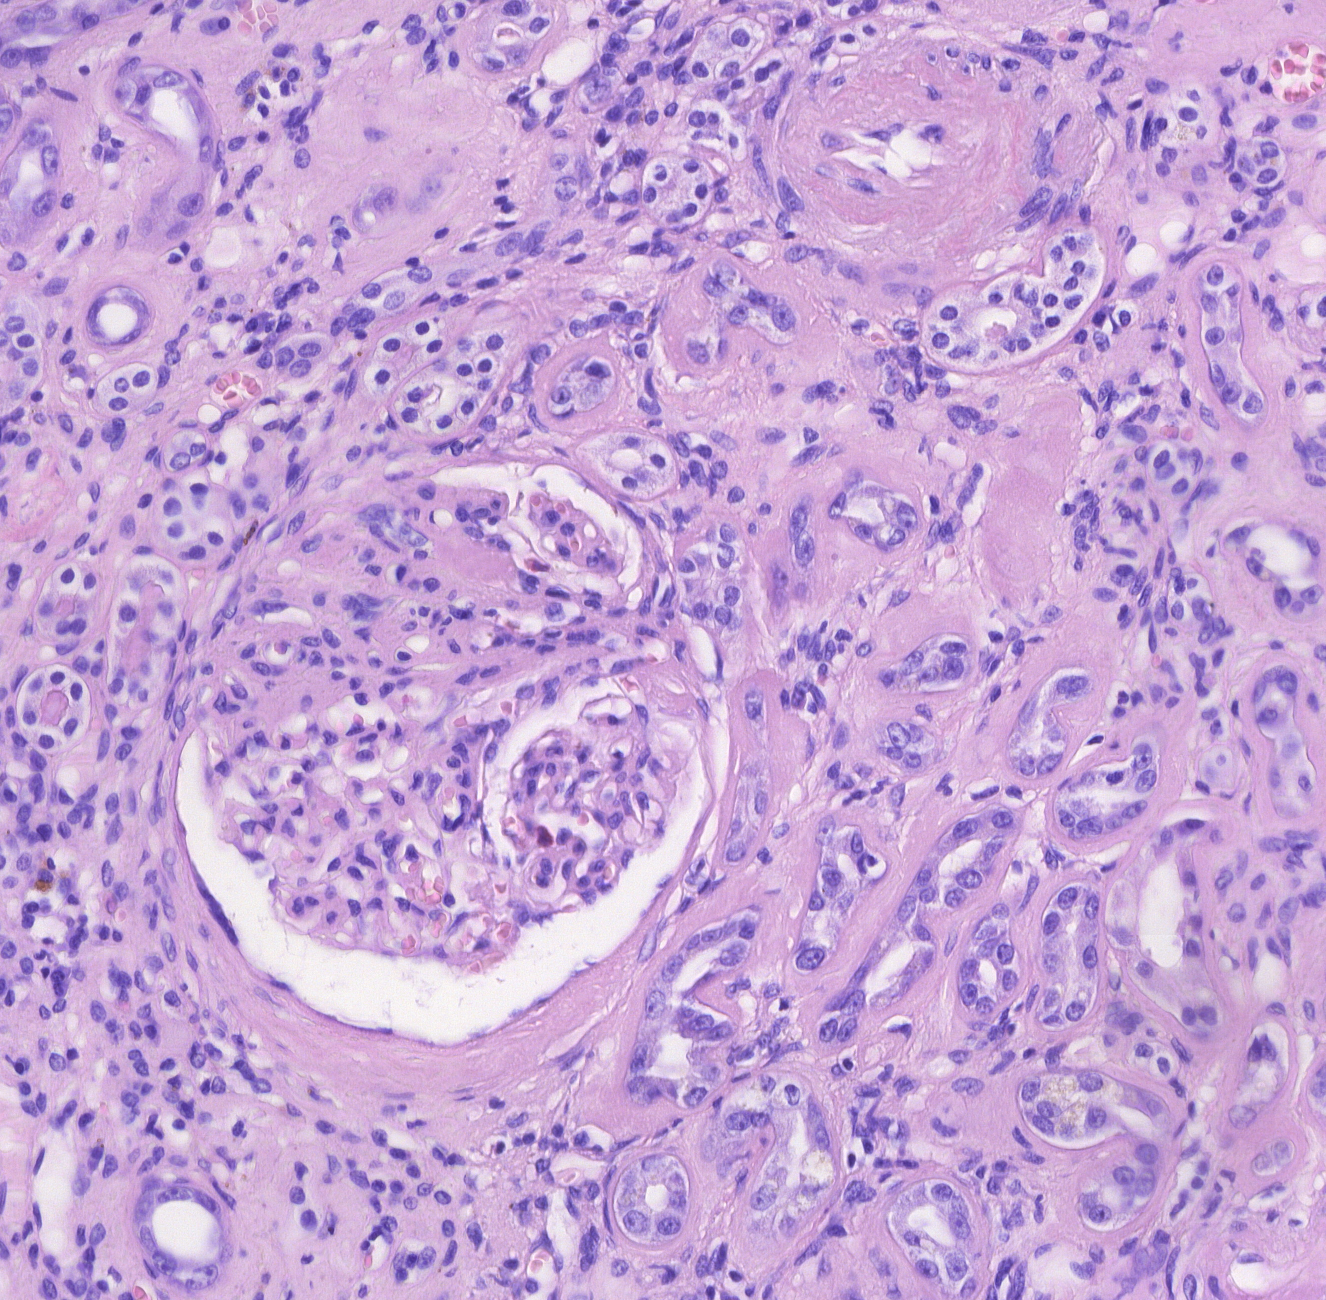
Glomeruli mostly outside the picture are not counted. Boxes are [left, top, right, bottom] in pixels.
Renal histology, H&E.
One non-sclerosed glomerulus.
Non-sclerosed:
- [143, 458, 741, 1059]